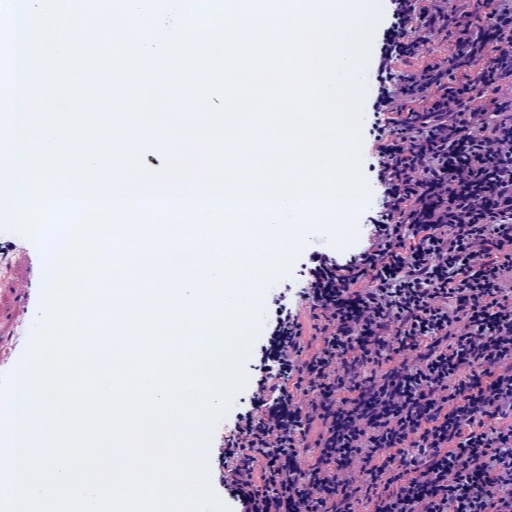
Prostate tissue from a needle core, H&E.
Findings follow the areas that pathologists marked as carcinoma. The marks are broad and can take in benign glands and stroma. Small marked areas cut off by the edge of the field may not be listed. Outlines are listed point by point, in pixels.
Adenocarcinoma, Gleason pattern 5 in about 70% of the tissue.
Pattern 5:
(511, 17) (469, 59) (400, 240) (310, 303) (268, 511) (511, 511)